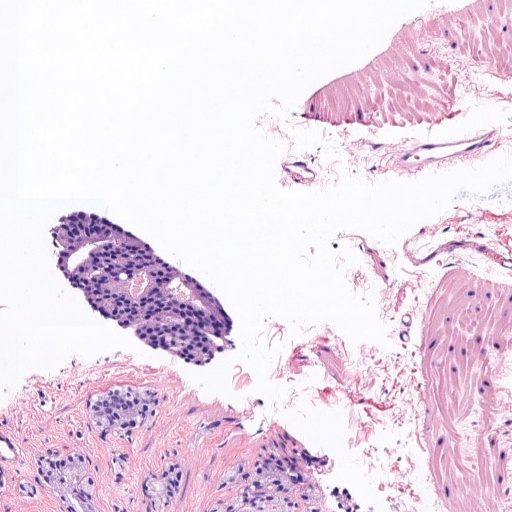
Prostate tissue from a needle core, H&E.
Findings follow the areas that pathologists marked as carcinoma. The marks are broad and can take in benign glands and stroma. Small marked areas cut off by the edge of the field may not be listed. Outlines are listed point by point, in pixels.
Adenocarcinoma, Gleason pattern 4 in about 5% of the tissue.
No cribriform glands.
Pattern 4:
323,487 292,441 275,432 242,466 233,465 220,477 211,511 318,511